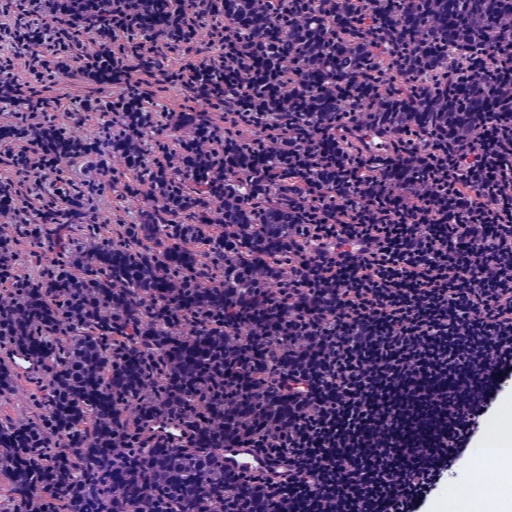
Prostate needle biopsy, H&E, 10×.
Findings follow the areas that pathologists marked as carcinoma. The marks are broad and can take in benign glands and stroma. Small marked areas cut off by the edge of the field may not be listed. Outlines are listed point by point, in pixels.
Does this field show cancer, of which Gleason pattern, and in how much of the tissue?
Yes: prostatic adenocarcinoma, Gleason pattern 5.
Pattern 5 in nearly all of the tissue.
Pattern 5:
(0, 0) (0, 511) (427, 511) (511, 391) (511, 0)